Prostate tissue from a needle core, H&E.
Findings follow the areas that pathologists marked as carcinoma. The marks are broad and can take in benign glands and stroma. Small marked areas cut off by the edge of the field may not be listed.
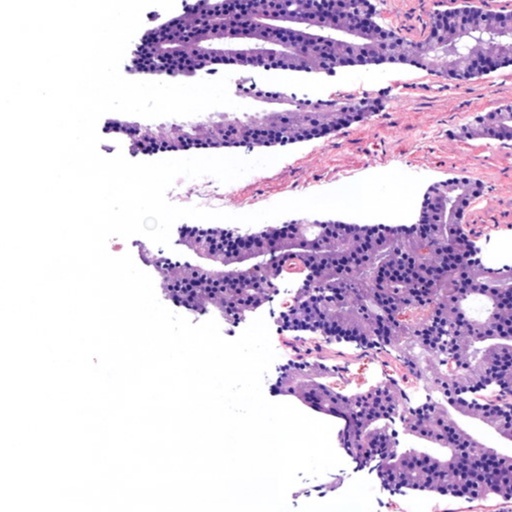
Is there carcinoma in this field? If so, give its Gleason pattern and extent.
Yes: adenocarcinoma, Gleason pattern 4.
Pattern 4 in about 35% of the tissue.